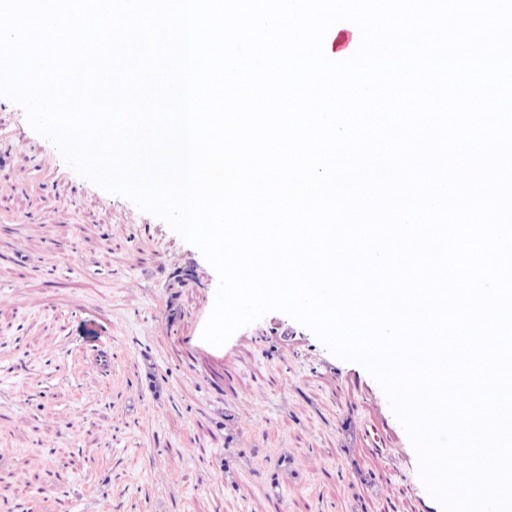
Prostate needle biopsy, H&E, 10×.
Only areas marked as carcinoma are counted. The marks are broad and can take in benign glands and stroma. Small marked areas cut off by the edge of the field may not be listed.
Prostatic adenocarcinoma, Gleason pattern 5 in under 5% of the tissue.